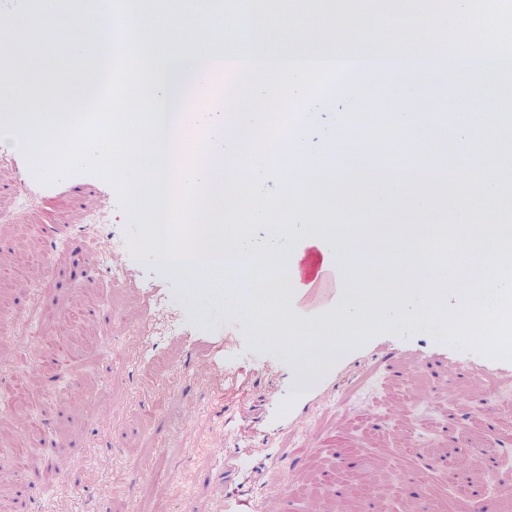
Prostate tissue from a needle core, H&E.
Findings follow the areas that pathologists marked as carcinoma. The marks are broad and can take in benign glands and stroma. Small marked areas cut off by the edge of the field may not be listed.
No carcinoma. Benign prostate.